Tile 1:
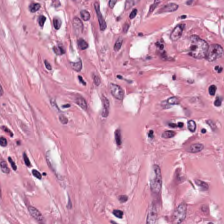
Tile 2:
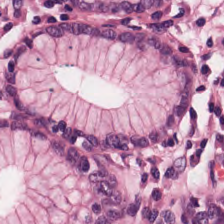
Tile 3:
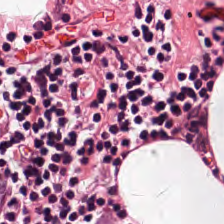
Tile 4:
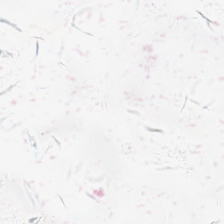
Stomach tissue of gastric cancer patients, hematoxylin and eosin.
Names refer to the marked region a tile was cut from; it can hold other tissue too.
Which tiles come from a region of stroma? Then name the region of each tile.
Tile 1.
Tile 1: stroma.
Tile 2: normal gastric mucosa.
Tile 3: lymphocyte aggregate.
Tile 4: mucin.